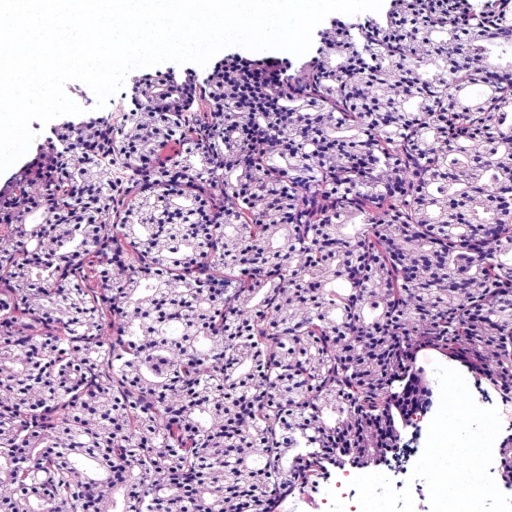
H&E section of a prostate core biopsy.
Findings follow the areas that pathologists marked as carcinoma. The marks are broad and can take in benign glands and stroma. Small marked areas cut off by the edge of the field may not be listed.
Diagnosis: adenocarcinoma of the prostate
Gleason pattern 4: nearly all of the tissue
No cribriform glands.